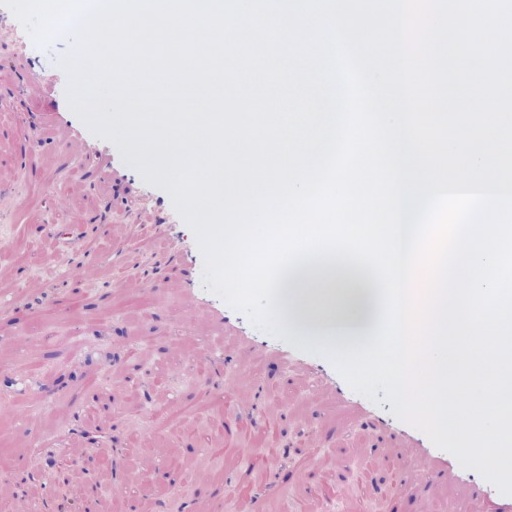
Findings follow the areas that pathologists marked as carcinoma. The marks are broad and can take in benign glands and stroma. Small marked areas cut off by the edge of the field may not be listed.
H&E section of a prostate core biopsy.
Benign prostatic tissue; no carcinoma.